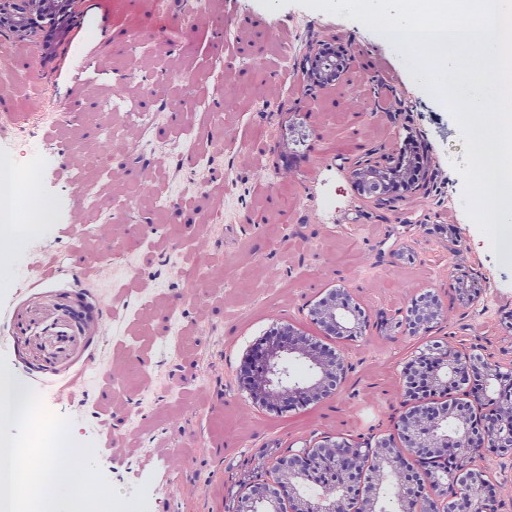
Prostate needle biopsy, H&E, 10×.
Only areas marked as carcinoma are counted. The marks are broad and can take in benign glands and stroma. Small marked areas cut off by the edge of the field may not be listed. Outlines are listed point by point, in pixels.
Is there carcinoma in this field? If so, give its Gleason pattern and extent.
Yes: adenocarcinoma of the prostate, Gleason pattern 3.
Pattern 3 in about 90% of the tissue.
Pattern 3:
0,0 2,129 53,151 96,245 89,295 24,325 95,367 74,376 133,481 159,467 153,511 511,511 511,332 351,70 244,0